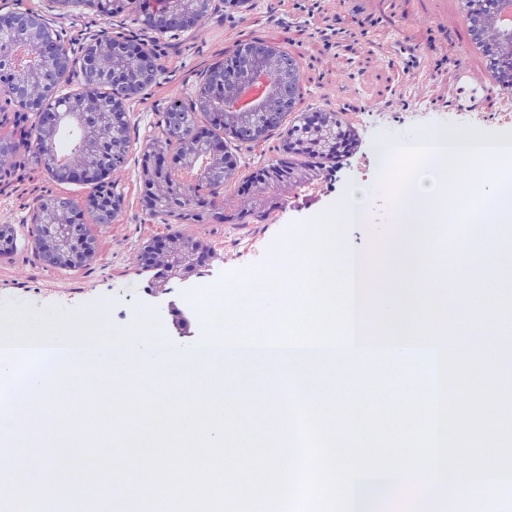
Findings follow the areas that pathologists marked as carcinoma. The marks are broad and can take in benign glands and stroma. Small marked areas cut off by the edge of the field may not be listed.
H&E section of a prostate core biopsy.
Prostatic adenocarcinoma, Gleason pattern 3 in about 75% of the tissue.